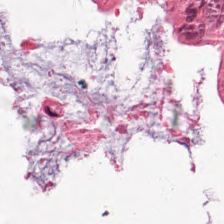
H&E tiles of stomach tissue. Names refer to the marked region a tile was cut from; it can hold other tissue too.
Mucus.
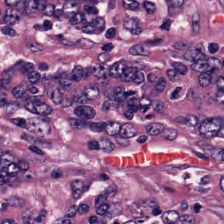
Tumor epithelium.
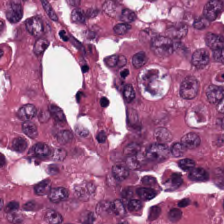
Tumor epithelium.
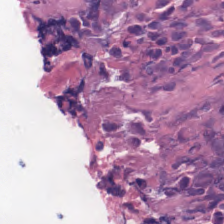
Tumor epithelium.